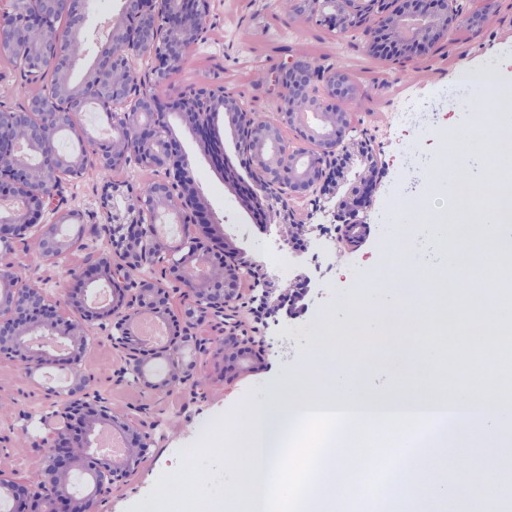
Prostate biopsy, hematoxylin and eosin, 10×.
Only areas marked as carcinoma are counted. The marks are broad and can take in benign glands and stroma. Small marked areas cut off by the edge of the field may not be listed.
Adenocarcinoma, Gleason pattern 3 in nearly all of the tissue.